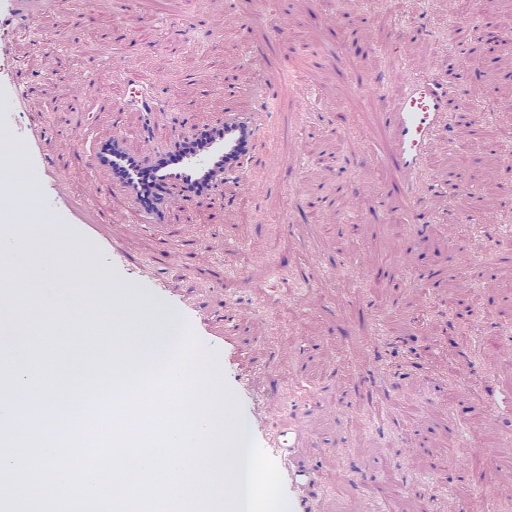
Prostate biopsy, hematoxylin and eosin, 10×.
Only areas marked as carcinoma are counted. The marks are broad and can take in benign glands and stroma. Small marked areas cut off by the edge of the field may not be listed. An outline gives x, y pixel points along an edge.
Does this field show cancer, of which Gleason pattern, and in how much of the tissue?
Benign prostatic tissue; no carcinoma.